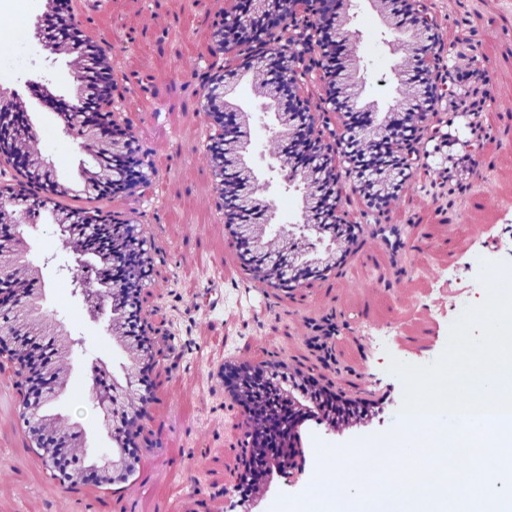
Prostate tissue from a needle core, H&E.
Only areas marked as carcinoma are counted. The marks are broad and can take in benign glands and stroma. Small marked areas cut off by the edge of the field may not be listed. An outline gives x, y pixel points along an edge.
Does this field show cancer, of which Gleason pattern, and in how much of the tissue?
No carcinoma. Benign prostate.